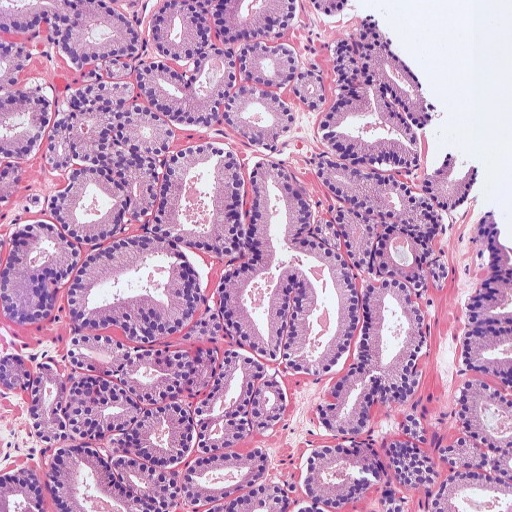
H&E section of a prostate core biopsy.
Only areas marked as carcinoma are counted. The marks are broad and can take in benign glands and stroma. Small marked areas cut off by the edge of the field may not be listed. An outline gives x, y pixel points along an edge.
Diagnosis: adenocarcinoma of the prostate
Gleason pattern 3: nearly all of the tissue
Pattern 3:
(0, 0) (0, 511) (511, 511) (511, 242) (474, 164) (430, 161) (441, 115) (380, 21)